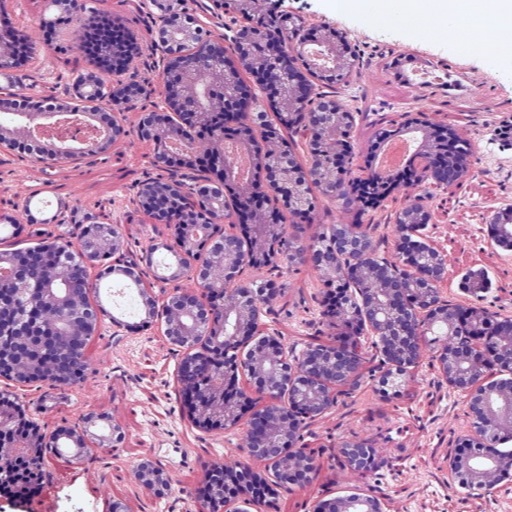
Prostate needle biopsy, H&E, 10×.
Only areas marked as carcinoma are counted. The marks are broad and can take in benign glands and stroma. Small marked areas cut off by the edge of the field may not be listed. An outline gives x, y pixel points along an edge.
Adenocarcinoma, Gleason pattern 3 in about 60% and pattern 4 in about 5% of the tissue.
Pattern 3:
(95, 75) (0, 76) (0, 242) (29, 239) (68, 215) (70, 199) (60, 193) (72, 173) (120, 145) (128, 124) (110, 118)
(147, 0) (168, 101) (141, 123) (143, 147) (160, 164) (216, 173) (244, 231) (222, 195) (208, 194) (173, 234) (127, 234) (109, 223) (86, 236) (115, 297) (100, 399) (75, 423) (53, 426) (48, 445) (75, 474) (118, 460) (173, 511) (383, 511) (377, 499) (342, 487) (378, 468) (372, 436) (339, 424) (328, 409) (359, 375) (359, 358) (267, 326) (247, 291) (243, 240) (251, 264) (263, 266) (286, 237) (360, 222) (399, 191) (432, 181) (380, 206) (416, 175) (456, 187) (475, 160) (436, 123) (415, 121) (375, 138) (362, 130) (361, 69) (344, 26) (276, 8) (214, 44) (200, 0)
(511, 203) (495, 208) (493, 219) (468, 244) (451, 239) (452, 251) (436, 234) (423, 230) (402, 235) (395, 250) (398, 286) (405, 303) (420, 315) (474, 298) (453, 320) (470, 345) (434, 349) (427, 358) (429, 389) (448, 408) (468, 415) (449, 425) (443, 476) (448, 492) (477, 506) (511, 497) (511, 373) (477, 349) (495, 330) (511, 327)
Pattern 4:
(61, 245) (0, 254) (0, 384) (82, 389) (97, 378) (92, 296) (76, 254)